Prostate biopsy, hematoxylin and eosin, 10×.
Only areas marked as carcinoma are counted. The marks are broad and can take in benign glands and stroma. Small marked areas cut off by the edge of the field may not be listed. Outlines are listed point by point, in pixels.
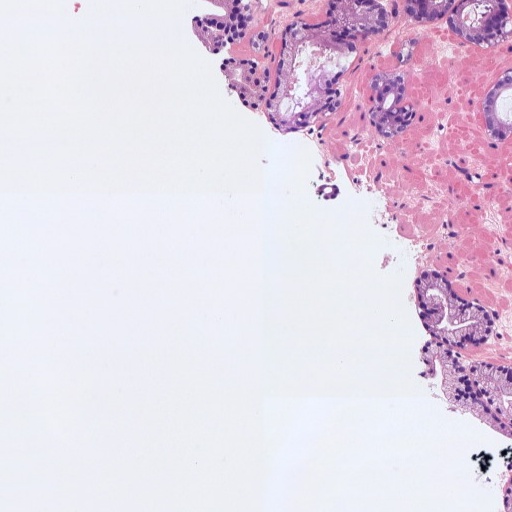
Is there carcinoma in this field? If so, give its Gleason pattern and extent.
Yes: adenocarcinoma of the prostate, Gleason pattern 3.
Pattern 3 in about 20% of the tissue.
Pattern 3:
266,119 274,126 287,128 330,107 334,99 331,80 336,73 336,58 343,57 362,37 360,33 366,26 379,29 398,16 415,16 423,20 433,19 440,28 450,30 461,39 483,41 506,29 505,2 400,0 397,16 387,20 376,0 326,0 323,18 310,23 299,23 294,18 280,26 267,66 267,85 261,96
378,68 370,74 364,84 367,103 363,114 376,130 391,133 407,124 411,119 411,111 405,104 396,103 403,87 400,73 391,69
501,68 489,75 484,94 485,125 494,136 511,133 511,116 500,113 500,99 504,94 511,94 511,72